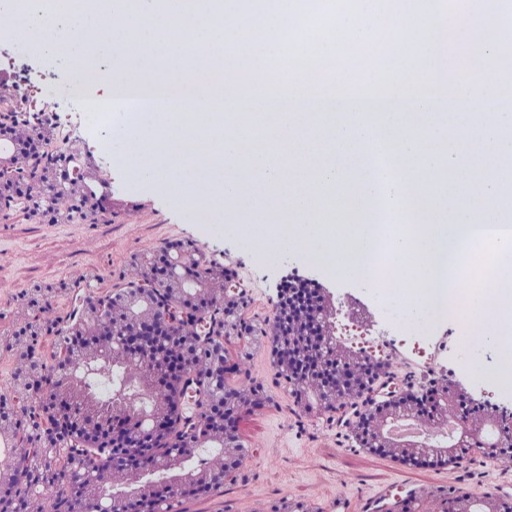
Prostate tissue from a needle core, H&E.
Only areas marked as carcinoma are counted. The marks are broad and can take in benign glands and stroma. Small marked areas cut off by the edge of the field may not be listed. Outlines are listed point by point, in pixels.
Adenocarcinoma of the prostate, Gleason pattern 4 in about 80% of the tissue.
Cribriform pattern: absent.
Pattern 4:
185,228 153,248 132,304 81,272 0,317 0,511 322,511 246,484 262,300
0,75 0,143 6,144 0,153 0,273 14,256 61,236 125,232 141,224 133,208 117,204 61,151 41,108
286,276 274,308 274,372 290,413 369,441 398,485 348,511 511,511 511,409 423,365 350,304